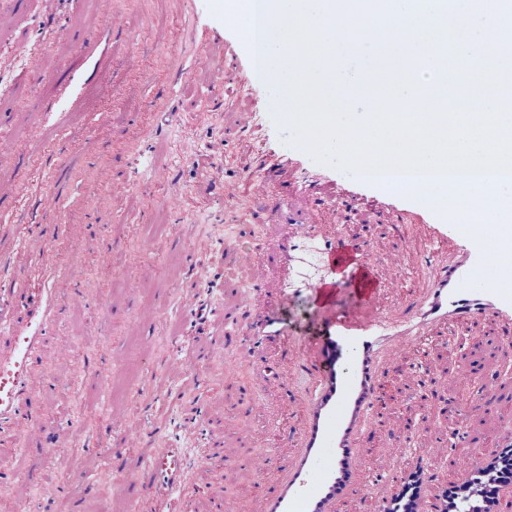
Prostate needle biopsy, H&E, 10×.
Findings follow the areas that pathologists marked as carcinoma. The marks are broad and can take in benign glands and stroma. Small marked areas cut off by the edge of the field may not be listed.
Benign prostatic tissue; no carcinoma.